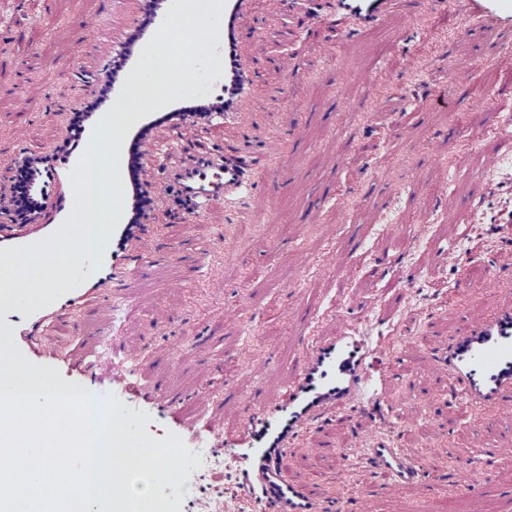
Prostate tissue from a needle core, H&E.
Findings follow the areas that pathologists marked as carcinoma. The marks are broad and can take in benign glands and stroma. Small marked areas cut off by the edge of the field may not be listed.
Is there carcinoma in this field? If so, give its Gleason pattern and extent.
No carcinoma. Benign prostate.